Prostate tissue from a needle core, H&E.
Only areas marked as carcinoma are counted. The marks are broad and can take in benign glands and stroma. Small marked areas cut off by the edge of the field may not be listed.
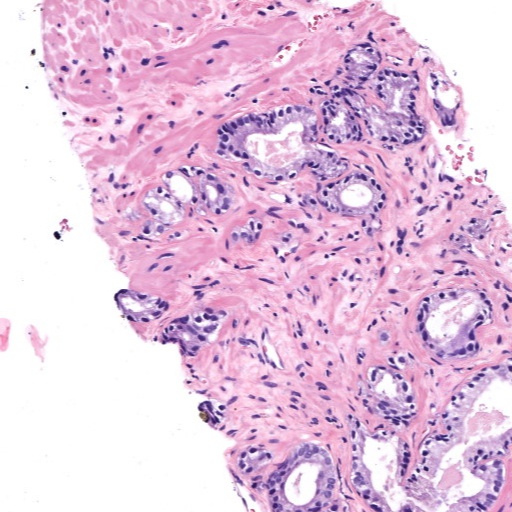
Prostatic adenocarcinoma, Gleason pattern 3 in about 30% of the tissue.